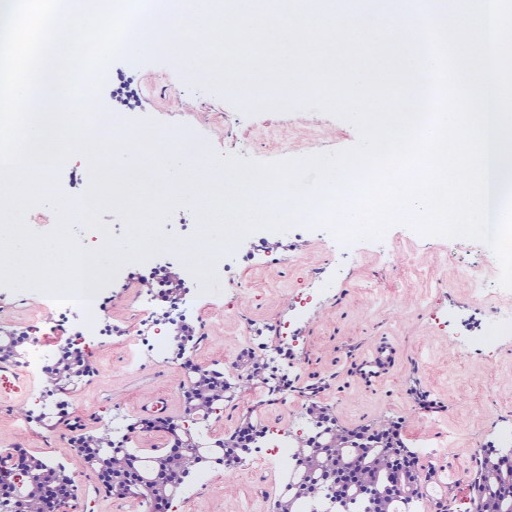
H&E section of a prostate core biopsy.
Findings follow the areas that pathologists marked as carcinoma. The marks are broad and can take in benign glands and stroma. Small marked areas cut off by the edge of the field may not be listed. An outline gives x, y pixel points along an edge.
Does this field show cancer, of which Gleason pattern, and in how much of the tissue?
Yes: prostatic adenocarcinoma, Gleason pattern 4.
Pattern 4 in about 65% of the tissue.
Cribriform glands are present.
Pattern 4:
0,318 0,511 511,511 511,444 497,444 511,409 445,450 405,433 459,412 407,348 329,421 291,429 240,417 301,416 352,386 364,335 266,343 239,369 202,366 184,309 145,271 97,304 95,339 68,306 80,343